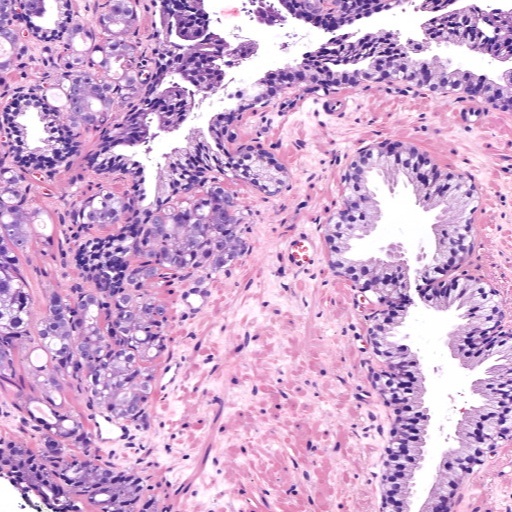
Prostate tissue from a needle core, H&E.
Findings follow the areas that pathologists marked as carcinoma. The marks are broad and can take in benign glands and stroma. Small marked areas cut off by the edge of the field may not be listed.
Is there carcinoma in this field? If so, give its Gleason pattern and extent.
Yes: adenocarcinoma of the prostate, Gleason pattern 4.
Pattern 4 in about 20% of the tissue.
Cribriform pattern: absent.